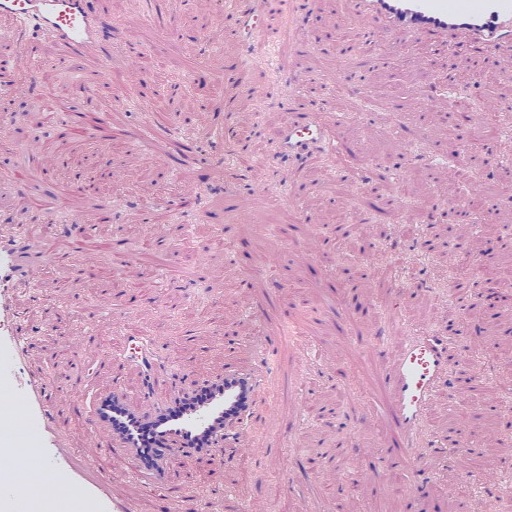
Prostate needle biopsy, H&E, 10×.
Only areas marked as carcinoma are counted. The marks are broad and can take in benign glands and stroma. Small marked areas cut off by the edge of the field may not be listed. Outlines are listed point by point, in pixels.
Benign prostatic tissue; no carcinoma.